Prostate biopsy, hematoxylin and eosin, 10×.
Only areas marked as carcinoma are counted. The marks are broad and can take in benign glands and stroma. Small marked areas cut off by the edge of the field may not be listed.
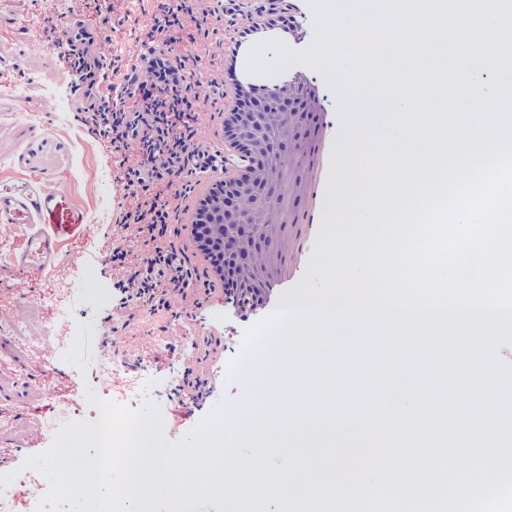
Benign prostatic tissue; no carcinoma.